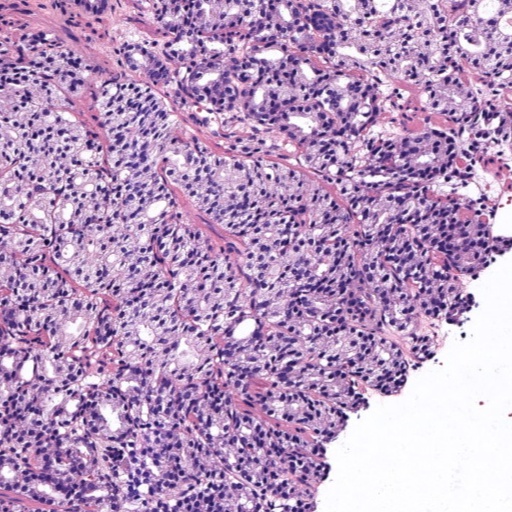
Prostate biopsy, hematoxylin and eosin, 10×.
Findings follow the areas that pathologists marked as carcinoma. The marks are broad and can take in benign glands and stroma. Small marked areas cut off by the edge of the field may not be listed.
Diagnosis: adenocarcinoma of the prostate
Gleason pattern 4: nearly all of the tissue
Cribriform pattern: absent.